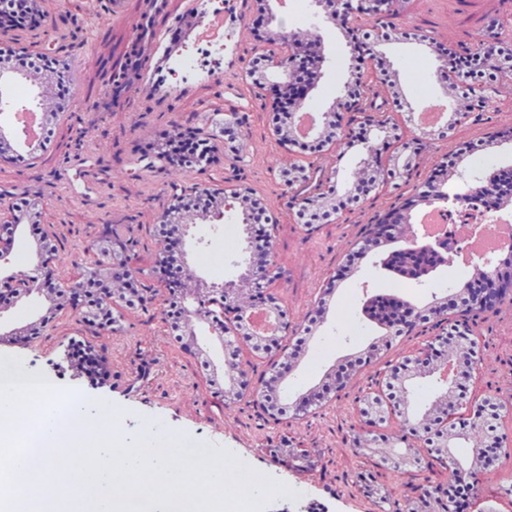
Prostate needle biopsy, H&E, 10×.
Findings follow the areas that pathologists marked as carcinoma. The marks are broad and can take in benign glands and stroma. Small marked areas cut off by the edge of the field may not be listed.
Prostatic adenocarcinoma, Gleason pattern 3 in about 60% and pattern 4 in about 15% of the tissue.